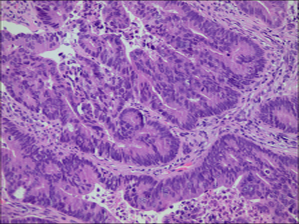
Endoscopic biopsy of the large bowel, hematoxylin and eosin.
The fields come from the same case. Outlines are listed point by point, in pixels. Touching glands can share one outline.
Tumor epithelium in the picture above:
(0, 30) (0, 91) (127, 164) (169, 161) (180, 135) (266, 79) (258, 40) (190, 0) (33, 0) (34, 34)
(0, 118) (0, 186) (13, 198) (71, 215) (79, 223) (121, 223) (87, 199) (95, 183) (121, 189) (131, 205) (162, 209) (222, 185) (249, 199) (265, 223) (298, 223) (298, 157) (263, 149) (239, 130) (201, 150) (189, 166) (166, 174) (115, 176) (51, 145) (37, 146) (32, 137)
(232, 0) (269, 35) (282, 31) (287, 15) (287, 0)
(263, 106) (259, 114) (262, 120) (273, 126) (298, 133) (298, 97) (290, 101) (277, 97)
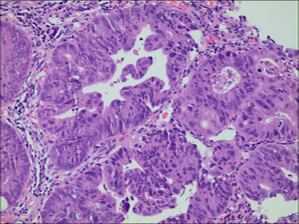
Tumor epithelium in the picture above:
(0, 16) (0, 99) (6, 101) (22, 89) (29, 74) (27, 63) (33, 44)
(0, 119) (0, 210) (19, 197) (25, 184) (32, 179) (32, 170) (25, 154) (25, 145) (14, 130)
(193, 16) (177, 6) (106, 7) (55, 49) (37, 109) (39, 126) (54, 136) (50, 173) (73, 169) (143, 126) (196, 46) (188, 34)
(298, 70) (265, 48) (204, 58) (173, 101) (171, 130) (91, 165) (48, 198) (37, 223) (120, 223) (129, 199) (142, 211) (173, 207) (189, 183) (181, 223) (223, 217) (240, 193) (296, 199)
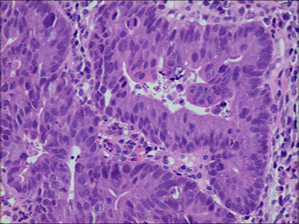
Tumor epithelium in the picture above:
(0, 0) (0, 190) (28, 223) (249, 216) (266, 183) (271, 43) (256, 21) (201, 25) (155, 0) (104, 0) (84, 71) (106, 112) (148, 145) (210, 147) (210, 183) (200, 189) (179, 173) (105, 156) (64, 63) (77, 43) (75, 18) (56, 0)
Diagnosis: colorectal adenocarcinoma.